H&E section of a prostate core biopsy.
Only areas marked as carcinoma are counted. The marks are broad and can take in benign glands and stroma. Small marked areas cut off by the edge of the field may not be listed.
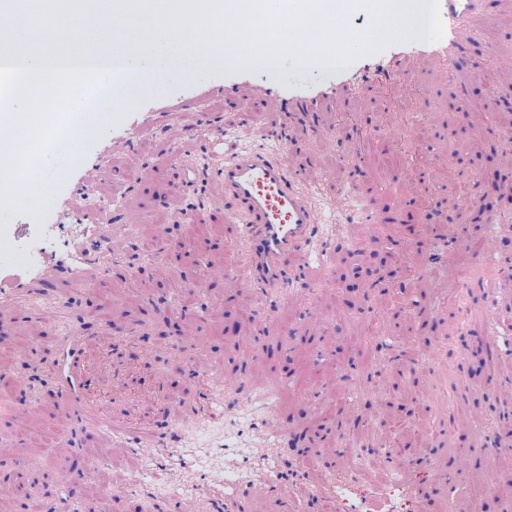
Benign prostatic tissue; no carcinoma.